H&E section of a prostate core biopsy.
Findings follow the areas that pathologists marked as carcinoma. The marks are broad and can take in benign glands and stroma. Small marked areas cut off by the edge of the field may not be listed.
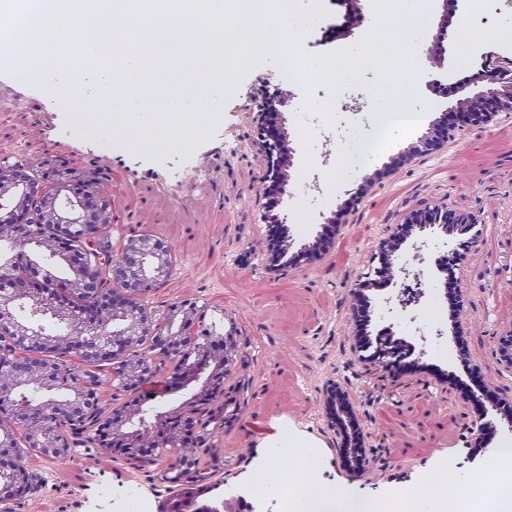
Adenocarcinoma, Gleason pattern 3 in about 35% of the tissue.